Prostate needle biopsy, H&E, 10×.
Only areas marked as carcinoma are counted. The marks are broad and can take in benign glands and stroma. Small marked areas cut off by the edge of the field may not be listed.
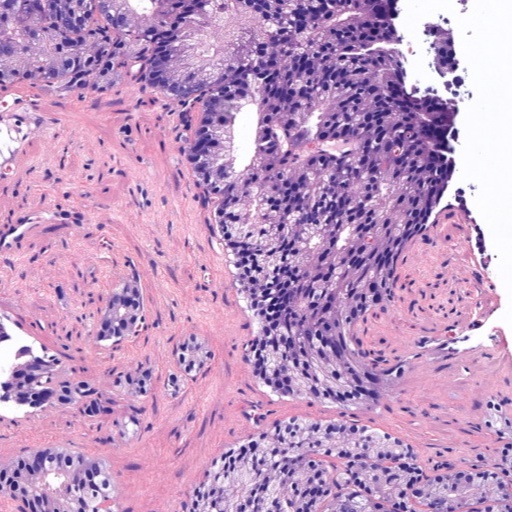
Adenocarcinoma of the prostate, Gleason pattern 4 in about 50% of the tissue.
No cribriform glands.